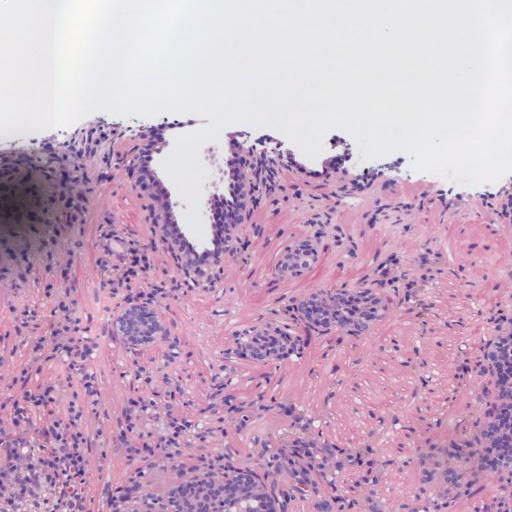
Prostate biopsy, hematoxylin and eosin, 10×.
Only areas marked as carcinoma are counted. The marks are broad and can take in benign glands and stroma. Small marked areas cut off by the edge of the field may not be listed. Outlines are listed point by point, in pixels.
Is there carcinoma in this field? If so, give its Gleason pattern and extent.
Benign prostatic tissue; no carcinoma.